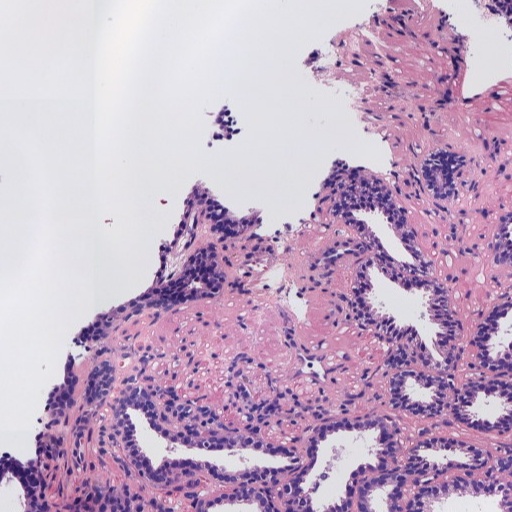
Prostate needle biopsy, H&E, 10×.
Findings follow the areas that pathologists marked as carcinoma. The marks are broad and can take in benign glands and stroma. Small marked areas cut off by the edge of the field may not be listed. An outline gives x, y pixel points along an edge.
Benign prostatic tissue; no carcinoma.